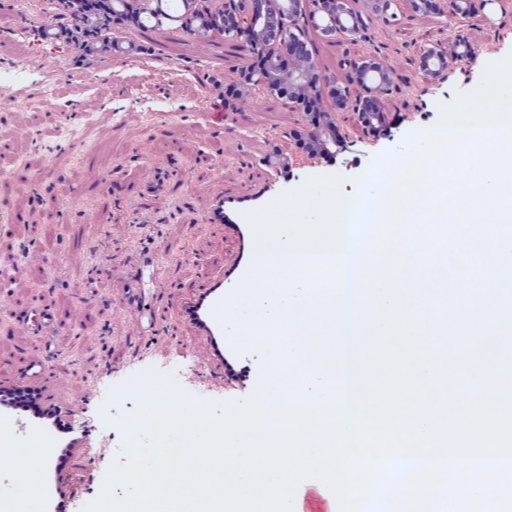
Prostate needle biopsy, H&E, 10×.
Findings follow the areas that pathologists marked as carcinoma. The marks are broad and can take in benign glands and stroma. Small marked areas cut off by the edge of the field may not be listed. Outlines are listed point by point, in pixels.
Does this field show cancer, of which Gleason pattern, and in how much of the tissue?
Yes: prostatic adenocarcinoma, Gleason patterns 4 and 3.
Pattern 4 in about 15% and pattern 3 in under 5% of the tissue.
No cribriform glands.
Pattern 4:
36,0 54,36 103,74 225,43 260,92 288,112 311,108 326,94 333,67 325,45 375,42 383,26 361,0 178,0 177,10 167,10 165,0
Pattern 3:
446,0 447,15 456,25 488,42 501,42 511,28 511,0